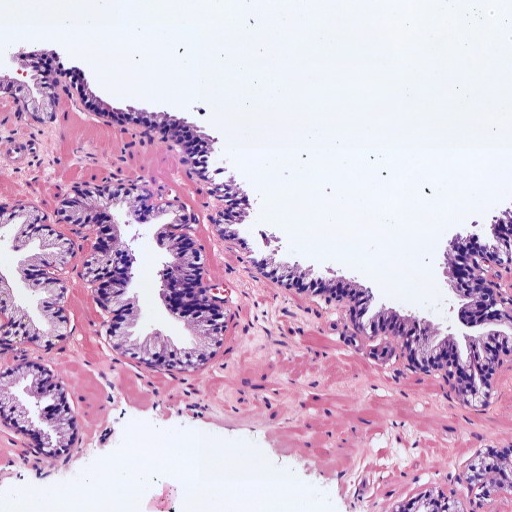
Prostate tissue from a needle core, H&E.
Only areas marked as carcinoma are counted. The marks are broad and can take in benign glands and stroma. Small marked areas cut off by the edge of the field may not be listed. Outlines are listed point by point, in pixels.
Benign prostatic tissue; no carcinoma.